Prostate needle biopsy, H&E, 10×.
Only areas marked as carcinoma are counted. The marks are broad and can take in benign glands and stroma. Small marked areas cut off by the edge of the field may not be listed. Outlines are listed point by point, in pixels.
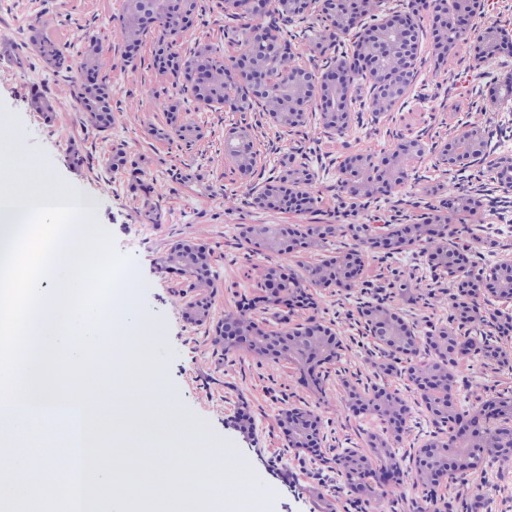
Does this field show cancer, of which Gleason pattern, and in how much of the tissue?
Yes: adenocarcinoma of the prostate, Gleason pattern 4.
Pattern 4 in nearly all of the tissue.
Pattern 4:
0,0 2,62 107,154 231,424 337,511 511,511 511,0